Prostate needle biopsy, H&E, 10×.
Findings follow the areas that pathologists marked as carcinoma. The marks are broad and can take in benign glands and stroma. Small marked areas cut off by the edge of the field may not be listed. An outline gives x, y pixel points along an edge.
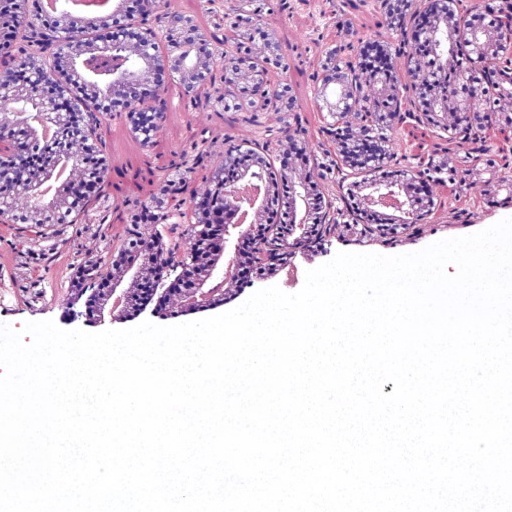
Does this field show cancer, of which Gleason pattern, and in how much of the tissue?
Yes: adenocarcinoma, Gleason pattern 4.
Pattern 4 in about 35% of the tissue.
No cribriform glands.
Pattern 4:
153,15 178,91 204,97 221,121 299,135 321,181 411,164 491,212 511,211 511,0 351,0 380,27 352,56 344,43 309,53 268,0 194,0 196,14